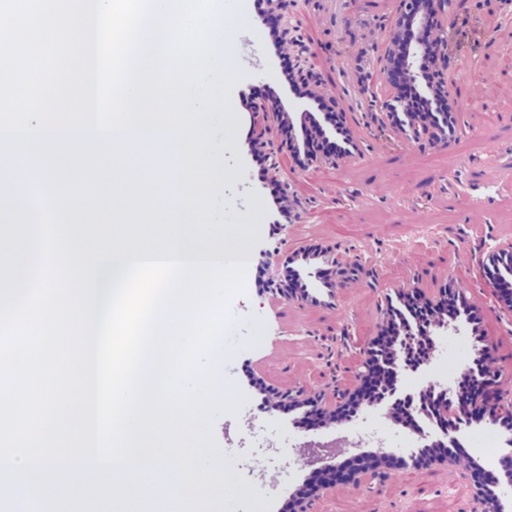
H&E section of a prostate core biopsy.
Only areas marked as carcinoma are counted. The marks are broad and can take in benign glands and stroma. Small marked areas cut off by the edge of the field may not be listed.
No carcinoma. Benign prostate.